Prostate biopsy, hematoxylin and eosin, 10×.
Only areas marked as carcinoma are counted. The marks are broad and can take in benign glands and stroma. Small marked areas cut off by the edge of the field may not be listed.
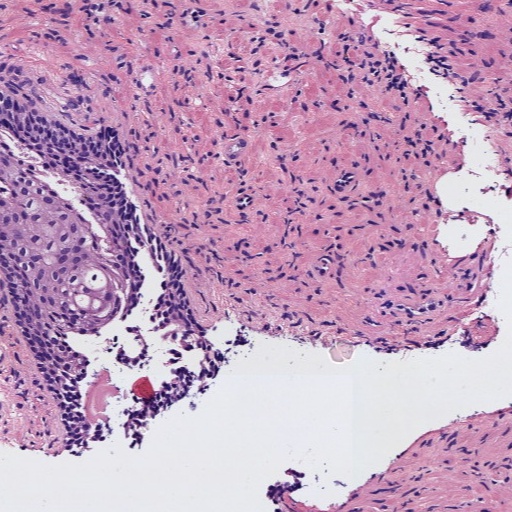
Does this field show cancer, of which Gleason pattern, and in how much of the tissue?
No carcinoma. Benign prostate.